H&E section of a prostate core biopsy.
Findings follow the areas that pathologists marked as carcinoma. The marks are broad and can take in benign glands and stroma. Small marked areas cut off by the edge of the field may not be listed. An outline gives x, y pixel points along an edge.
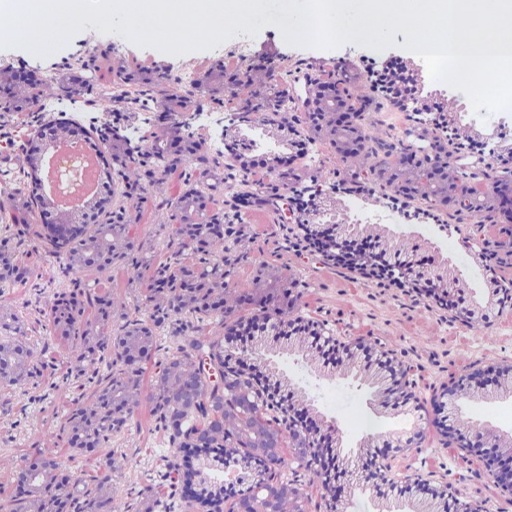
Diagnosis: adenocarcinoma of the prostate
Gleason pattern 4: about 55% of the tissue
Pattern 4:
(490, 177) (462, 176) (444, 149) (376, 136) (373, 113) (398, 106) (383, 70) (367, 75) (281, 48) (224, 58) (194, 89) (123, 49) (118, 81) (2, 68) (11, 120) (74, 117) (109, 149) (121, 180) (108, 216) (71, 248) (53, 246) (47, 221) (18, 193) (1, 197) (0, 511) (328, 511) (290, 418) (261, 387) (209, 363) (234, 316) (292, 300) (303, 285) (294, 260) (243, 251) (258, 234) (246, 206) (302, 193) (307, 174) (295, 161) (317, 138) (340, 160) (372, 148) (368, 176) (385, 190) (471, 221) (498, 210)